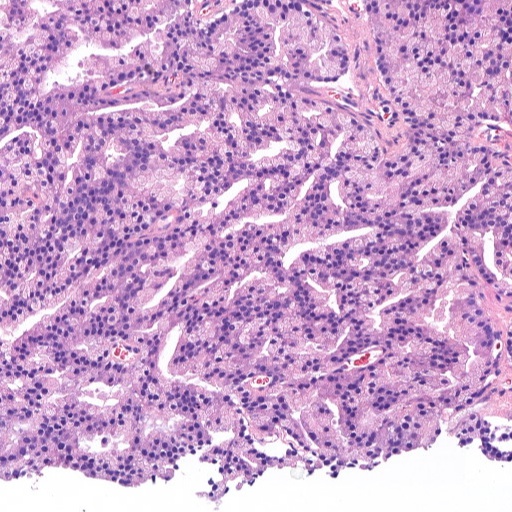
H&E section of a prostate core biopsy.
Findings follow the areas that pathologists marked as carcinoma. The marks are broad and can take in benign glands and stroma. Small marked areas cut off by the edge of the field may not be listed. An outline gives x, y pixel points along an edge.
Prostatic adenocarcinoma, Gleason pattern 4 in nearly all of the tissue.
No cribriform glands.
Pattern 4:
(0, 0) (0, 468) (143, 478) (246, 440) (379, 450) (511, 417) (511, 0)